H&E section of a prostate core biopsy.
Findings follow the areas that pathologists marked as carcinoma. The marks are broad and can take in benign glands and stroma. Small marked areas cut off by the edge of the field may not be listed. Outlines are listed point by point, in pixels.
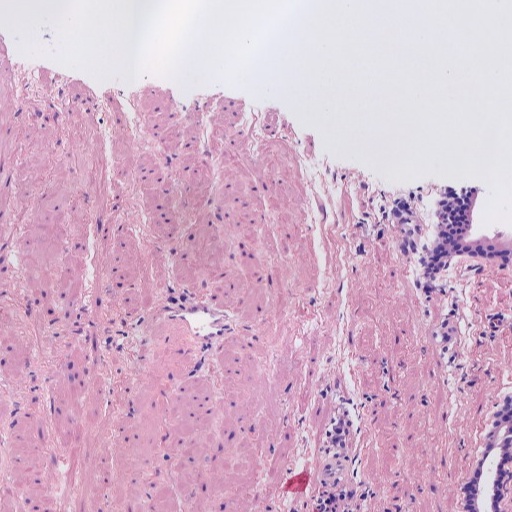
Benign prostatic tissue; no carcinoma.